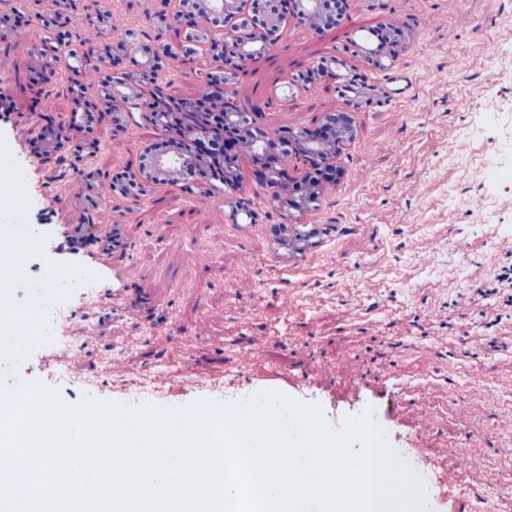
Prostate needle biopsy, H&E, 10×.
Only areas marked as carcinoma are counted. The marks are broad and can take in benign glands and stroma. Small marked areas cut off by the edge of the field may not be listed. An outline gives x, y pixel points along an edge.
Diagnosis: adenocarcinoma
Gleason pattern 4: about 50% of the tissue
Cribriform pattern: absent.
Pattern 4:
0,77 79,252 121,280 204,238 314,266 383,211 446,79 480,73 491,0 0,0